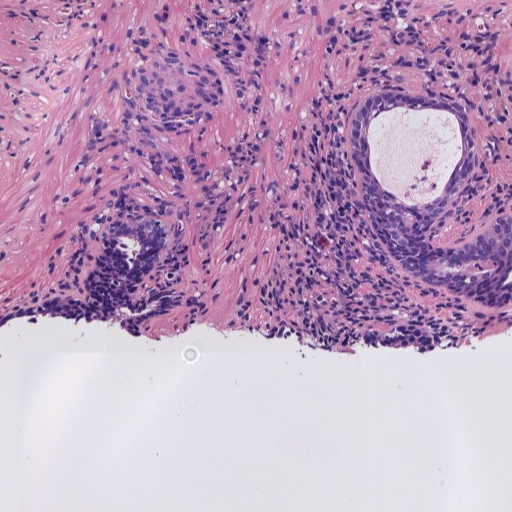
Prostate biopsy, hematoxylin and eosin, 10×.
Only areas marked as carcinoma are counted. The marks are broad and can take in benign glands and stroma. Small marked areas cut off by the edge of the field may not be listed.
No carcinoma. Benign prostate.